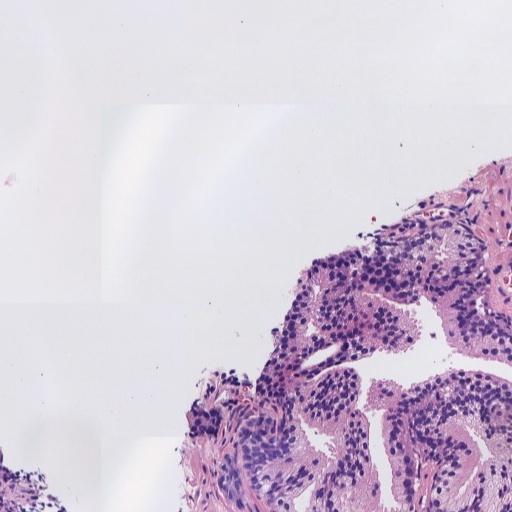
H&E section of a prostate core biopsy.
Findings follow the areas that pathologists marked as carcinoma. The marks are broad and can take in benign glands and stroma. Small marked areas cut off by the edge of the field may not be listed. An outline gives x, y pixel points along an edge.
No carcinoma. Benign prostate.